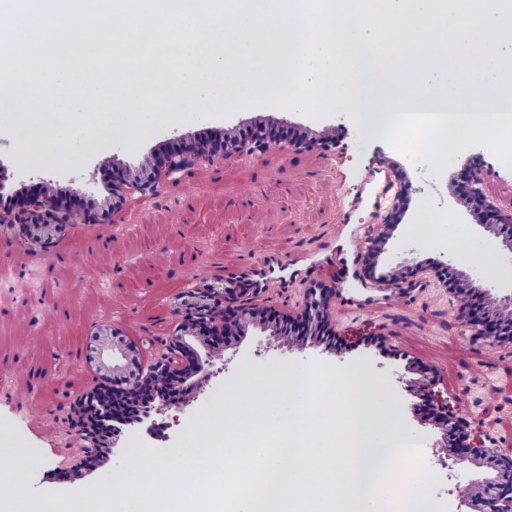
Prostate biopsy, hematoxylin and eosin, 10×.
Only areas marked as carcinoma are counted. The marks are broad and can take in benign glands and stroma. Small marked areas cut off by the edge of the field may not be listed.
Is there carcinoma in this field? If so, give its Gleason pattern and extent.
No carcinoma. Benign prostate.